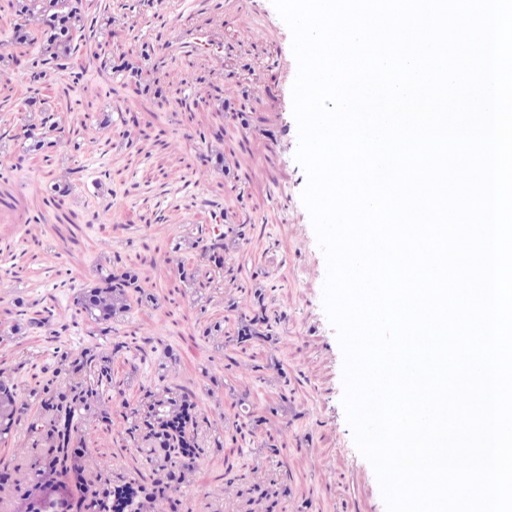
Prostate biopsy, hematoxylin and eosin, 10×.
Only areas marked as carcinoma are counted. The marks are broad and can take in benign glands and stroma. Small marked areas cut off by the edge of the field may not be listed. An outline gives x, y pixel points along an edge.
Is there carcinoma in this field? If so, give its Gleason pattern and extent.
Yes: adenocarcinoma of the prostate, Gleason pattern 5.
Pattern 5 in about 90% of the tissue.
Pattern 5:
0,0 0,511 160,511 316,333 258,0